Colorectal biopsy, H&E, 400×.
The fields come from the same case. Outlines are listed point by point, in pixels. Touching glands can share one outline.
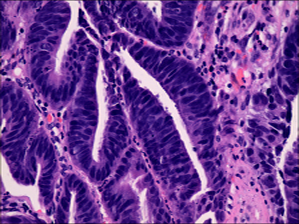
Tumor epithelium in the picture above:
(49, 0) (37, 10) (24, 47) (31, 56) (35, 88) (52, 108) (68, 108) (64, 139) (73, 167) (66, 171) (66, 184) (55, 206) (51, 174) (55, 146) (45, 134) (28, 133) (36, 109) (26, 92) (6, 79) (0, 82) (0, 123) (6, 120) (0, 152) (15, 180) (32, 184) (36, 165) (41, 164) (39, 200) (52, 223) (67, 223) (71, 192) (76, 195) (75, 223) (104, 223) (80, 170) (91, 181) (104, 181) (99, 192) (112, 223) (172, 223) (138, 150) (130, 149) (116, 173) (108, 174) (129, 141) (125, 120) (129, 118) (145, 143) (177, 223) (222, 223) (230, 184) (213, 146) (222, 107) (212, 106) (205, 81) (184, 56) (133, 38) (138, 34) (161, 45) (183, 44) (199, 0) (162, 0) (160, 17) (141, 0) (84, 0) (100, 34) (89, 27) (80, 10) (79, 24) (97, 42) (91, 42) (83, 29) (74, 32) (58, 70) (55, 54) (69, 6) (64, 0)
(0, 5) (0, 51) (11, 46) (15, 37) (15, 30) (11, 27) (8, 20) (4, 16) (2, 6)
(45, 222) (39, 219) (35, 213) (31, 213) (29, 216) (21, 218) (17, 216) (0, 215) (0, 223) (45, 223)
(298, 11) (288, 26) (282, 56) (269, 73) (270, 87) (265, 94) (258, 92) (252, 97) (257, 113) (248, 128) (252, 143) (247, 156) (259, 165) (258, 182) (267, 195) (274, 223) (282, 223) (283, 207) (273, 167) (288, 135) (291, 100) (298, 94)
(298, 137) (292, 151) (287, 153) (284, 165) (287, 223) (298, 223)
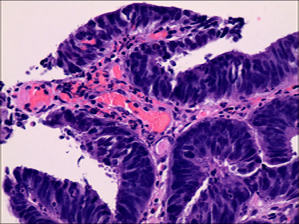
Tumor epithelium in the picture above:
(0, 81) (0, 143) (10, 135) (13, 125) (24, 127) (27, 116) (18, 106) (10, 103) (9, 97) (1, 91) (3, 84)
(5, 168) (4, 192) (20, 223) (138, 223) (157, 175) (146, 144) (129, 124) (64, 107) (49, 112) (43, 123) (59, 128) (60, 138) (73, 137) (92, 158) (113, 168) (118, 186) (115, 210) (90, 185) (59, 181) (22, 166) (15, 168) (12, 180)
(40, 62) (48, 69) (59, 66) (66, 74) (77, 72) (93, 64) (93, 59) (113, 41) (138, 32) (157, 32) (164, 27) (168, 31) (165, 37) (140, 44) (121, 56) (123, 76) (146, 95) (192, 107) (208, 97) (225, 101) (242, 94) (270, 91) (288, 76) (298, 74) (298, 31) (277, 39) (259, 53) (230, 51) (174, 74) (171, 69) (179, 54) (186, 54) (186, 49) (199, 48) (223, 36) (238, 40) (242, 18) (207, 18) (177, 7) (133, 3) (89, 20) (61, 42) (55, 53)
(298, 94) (265, 99) (248, 114) (257, 144) (237, 119) (206, 117) (189, 126) (170, 153) (160, 223) (236, 223) (254, 192) (297, 197) (298, 155) (290, 139) (298, 134)
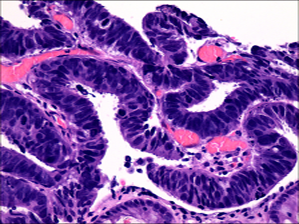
Tumor epithelium in the picture above:
(0, 17) (0, 63) (12, 65) (30, 54) (74, 44) (112, 46) (142, 61) (143, 71) (151, 72) (157, 84) (178, 90) (167, 92) (158, 103) (174, 125) (201, 138) (233, 129) (241, 112) (261, 93) (298, 100) (298, 76) (276, 63) (281, 59) (298, 69) (298, 43) (273, 49) (254, 46) (234, 64) (184, 67) (183, 30) (197, 39) (218, 35) (202, 19) (172, 5) (162, 5) (144, 17) (150, 45) (93, 0) (20, 0) (30, 16) (41, 20) (38, 28) (16, 28)
(139, 79) (115, 62) (80, 55) (61, 55) (37, 64) (28, 73) (26, 83) (78, 126) (78, 142) (71, 145) (59, 136) (34, 103) (0, 86) (0, 133) (22, 152) (54, 168) (47, 171) (14, 150) (0, 147) (0, 223) (57, 223) (58, 218) (74, 223) (88, 211) (100, 187) (96, 165) (107, 140) (91, 102) (67, 86) (71, 80) (119, 98) (116, 119) (123, 138) (133, 147) (167, 159) (183, 154) (182, 147) (159, 128) (148, 131) (147, 125) (142, 124) (154, 99)
(174, 219) (159, 203) (150, 200) (135, 199) (133, 201) (120, 203) (106, 211) (98, 213) (92, 218) (93, 223) (102, 223) (105, 219) (115, 221) (121, 215) (144, 217) (149, 223) (173, 223)
(298, 108) (285, 103) (269, 103) (249, 113) (244, 126) (254, 157) (246, 170) (226, 178) (183, 165) (174, 167) (150, 163) (147, 173) (157, 185) (176, 198) (201, 208) (231, 207) (265, 195) (295, 163) (292, 144) (273, 128) (287, 124) (298, 134)
(298, 181) (278, 192) (273, 204) (269, 207) (269, 214) (275, 223) (298, 223)
Diagnosis: adenocarcinoma.